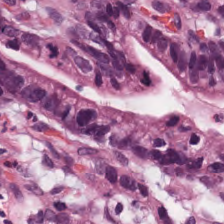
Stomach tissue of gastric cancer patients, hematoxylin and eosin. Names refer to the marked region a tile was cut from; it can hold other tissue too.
Tumor epithelium.
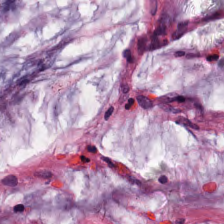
Mucus.
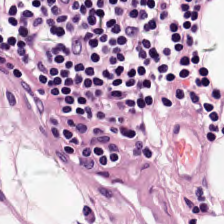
Lymphocyte aggregate.
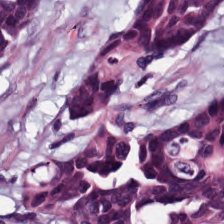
Tumor epithelium.
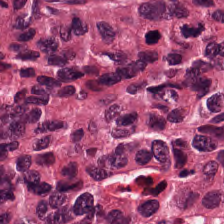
Tumor epithelium.
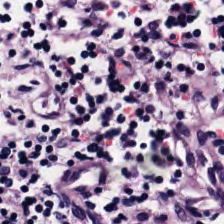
Lymphocyte aggregate.
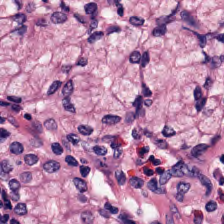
Normal mucosa.
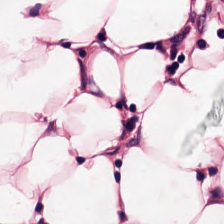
Adipose tissue.